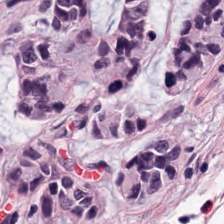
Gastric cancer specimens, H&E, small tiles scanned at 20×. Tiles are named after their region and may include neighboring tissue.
Tissue type: tumor epithelium.